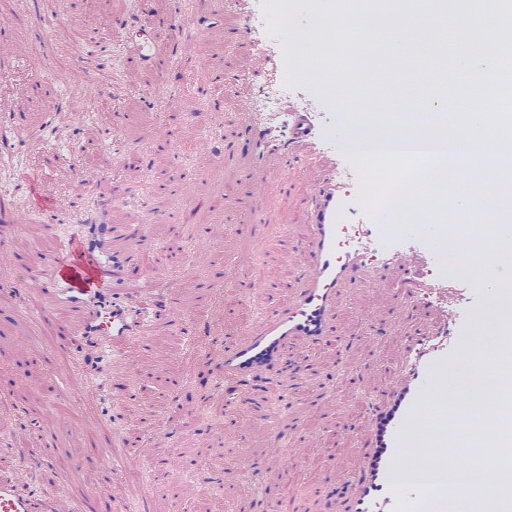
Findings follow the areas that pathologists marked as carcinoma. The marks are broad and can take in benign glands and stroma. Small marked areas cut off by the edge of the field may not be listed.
Prostate biopsy, hematoxylin and eosin, 10×.
Benign prostatic tissue; no carcinoma.